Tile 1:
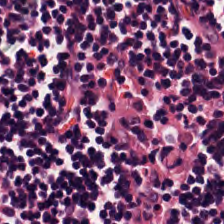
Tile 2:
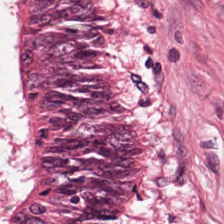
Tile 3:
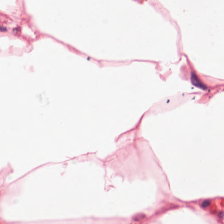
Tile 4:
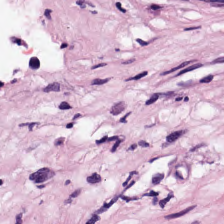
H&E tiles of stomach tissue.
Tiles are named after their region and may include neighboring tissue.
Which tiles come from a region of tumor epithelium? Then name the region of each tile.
Tile 2.
Tile 1: lymphocyte aggregate.
Tile 2: tumor epithelium.
Tile 3: adipose tissue.
Tile 4: stroma.